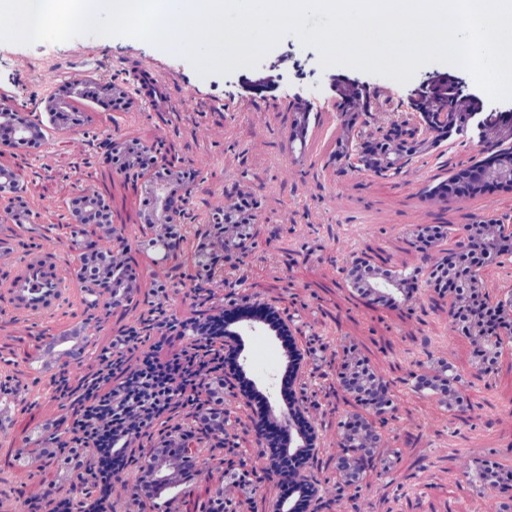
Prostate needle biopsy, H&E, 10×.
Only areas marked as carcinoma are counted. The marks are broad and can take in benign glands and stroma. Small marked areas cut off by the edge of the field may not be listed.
Adenocarcinoma, Gleason pattern 4 in nearly all of the tissue.
No cribriform glands.